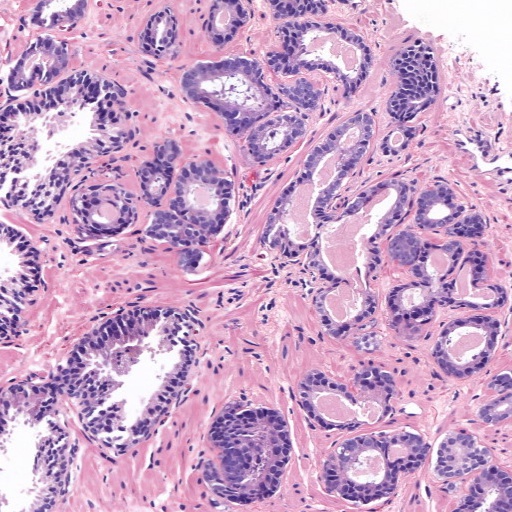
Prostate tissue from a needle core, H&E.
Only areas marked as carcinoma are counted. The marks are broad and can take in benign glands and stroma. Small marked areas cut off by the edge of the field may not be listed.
Diagnosis: adenocarcinoma of the prostate
Gleason pattern 3: about 35% of the tissue